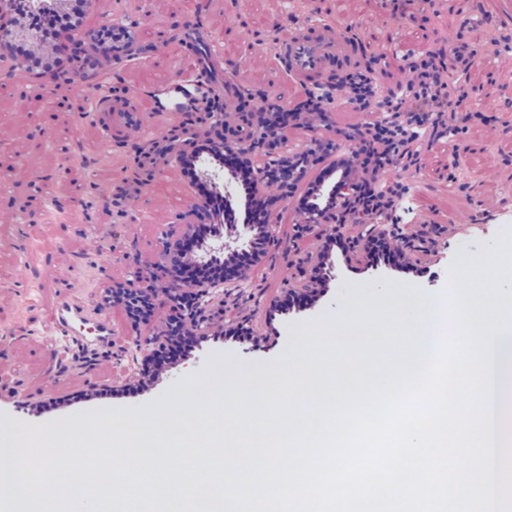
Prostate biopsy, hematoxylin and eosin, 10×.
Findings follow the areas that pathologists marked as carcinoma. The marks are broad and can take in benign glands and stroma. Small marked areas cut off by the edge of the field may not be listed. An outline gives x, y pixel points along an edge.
Benign prostatic tissue; no carcinoma.